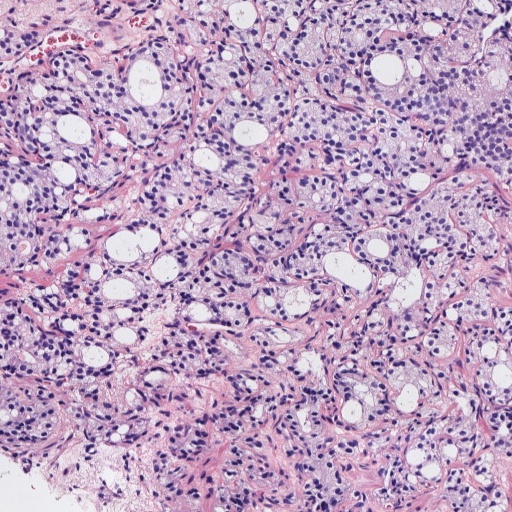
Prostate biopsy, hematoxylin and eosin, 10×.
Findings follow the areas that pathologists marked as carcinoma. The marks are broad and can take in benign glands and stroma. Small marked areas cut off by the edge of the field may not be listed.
Diagnosis: adenocarcinoma
Gleason pattern 4: nearly all of the tissue
Cribriform pattern: absent.